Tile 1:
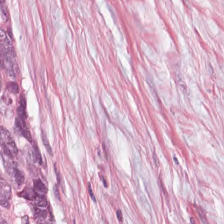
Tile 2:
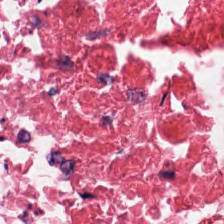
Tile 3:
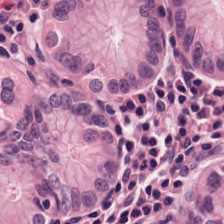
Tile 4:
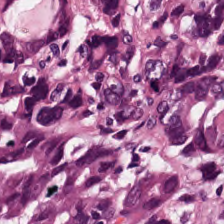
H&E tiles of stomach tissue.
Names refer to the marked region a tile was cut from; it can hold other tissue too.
Tile 1: stroma.
Tile 2: debris.
Tile 3: normal gastric mucosa.
Tile 4: tumor epithelium.